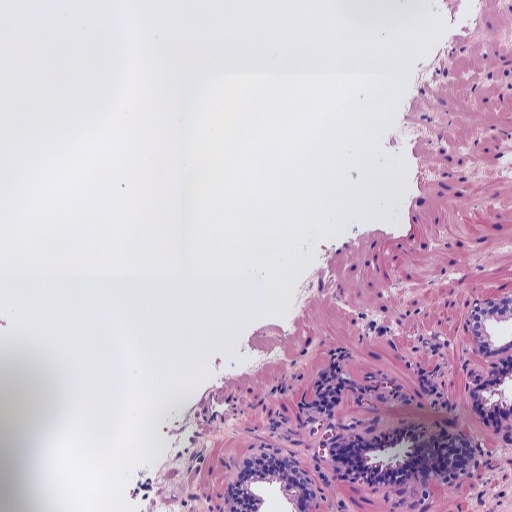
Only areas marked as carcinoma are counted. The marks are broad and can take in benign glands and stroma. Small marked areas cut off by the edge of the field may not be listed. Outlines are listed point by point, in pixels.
H&E section of a prostate core biopsy.
Benign prostatic tissue; no carcinoma.